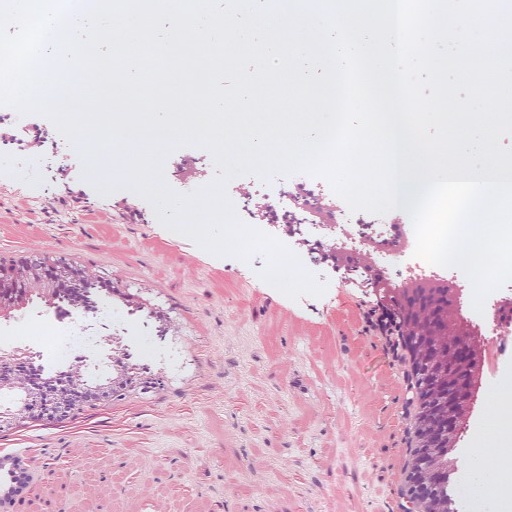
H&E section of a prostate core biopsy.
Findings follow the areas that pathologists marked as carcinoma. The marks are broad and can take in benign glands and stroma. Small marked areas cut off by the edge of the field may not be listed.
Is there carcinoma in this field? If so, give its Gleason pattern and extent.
Yes: adenocarcinoma, Gleason pattern 4.
Pattern 4 in about 15% of the tissue.